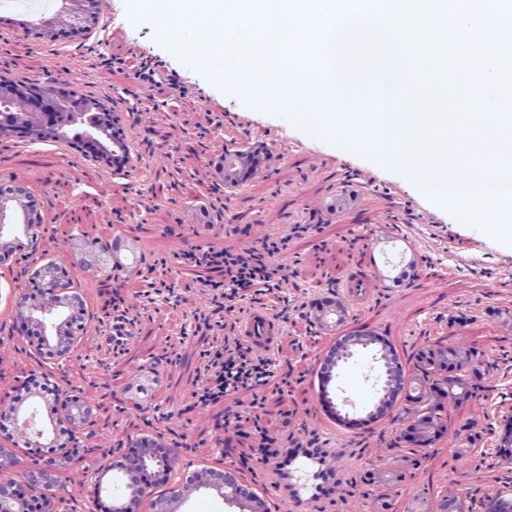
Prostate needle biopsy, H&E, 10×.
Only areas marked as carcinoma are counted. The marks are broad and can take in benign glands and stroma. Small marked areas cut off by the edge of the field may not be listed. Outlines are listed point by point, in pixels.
Diagnosis: adenocarcinoma
Gleason pattern 3: about 15% of the tissue
Pattern 3:
0,185 0,479 79,474 106,440 96,400 74,375 97,319 39,200
71,511 187,511 187,504 199,492 213,492 223,511 267,511 270,507 259,492 234,484 159,445 132,438 110,454 93,489